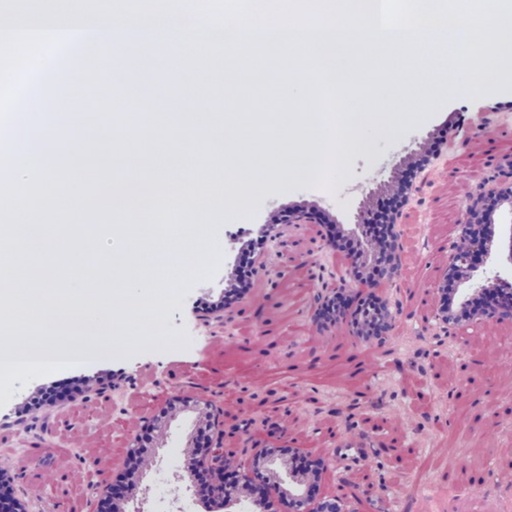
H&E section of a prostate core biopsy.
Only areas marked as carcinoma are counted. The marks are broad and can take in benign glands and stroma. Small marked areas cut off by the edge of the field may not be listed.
No carcinoma. Benign prostate.